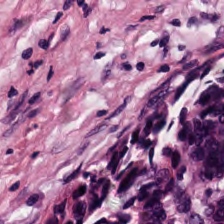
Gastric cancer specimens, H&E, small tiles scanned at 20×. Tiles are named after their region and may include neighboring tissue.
Tissue class: stroma.